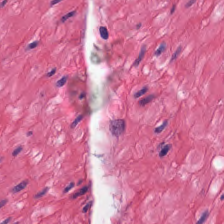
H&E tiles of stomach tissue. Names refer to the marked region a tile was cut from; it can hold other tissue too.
Tissue type: smooth muscle.
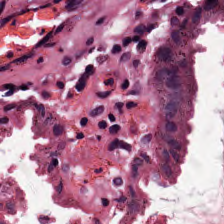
Tissue type: tumor epithelium.
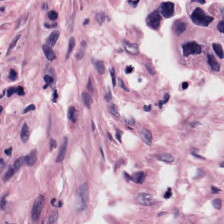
Tissue type: stroma.
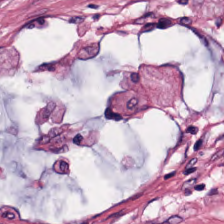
Tissue type: mucin.
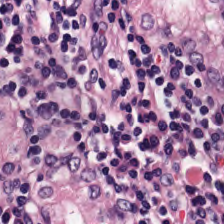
Tissue type: lymphocyte aggregate.
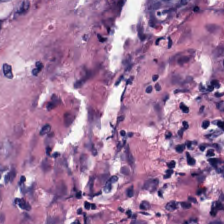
Tissue type: debris.